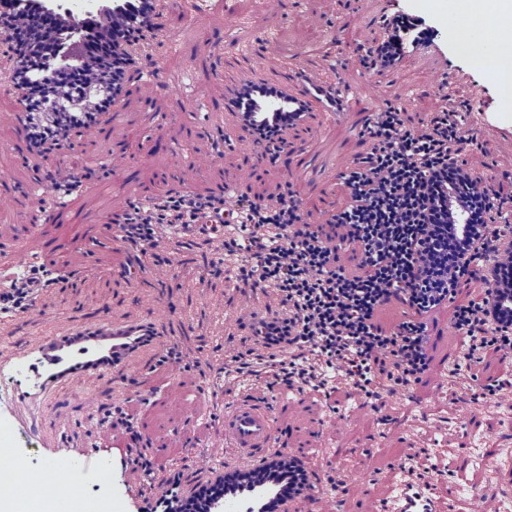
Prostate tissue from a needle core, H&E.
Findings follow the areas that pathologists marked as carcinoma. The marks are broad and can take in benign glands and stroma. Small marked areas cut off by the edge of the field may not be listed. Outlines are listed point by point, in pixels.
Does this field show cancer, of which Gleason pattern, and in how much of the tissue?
No carcinoma. Benign prostate.